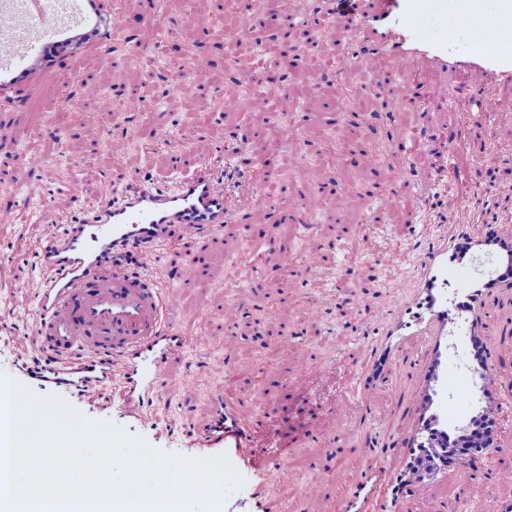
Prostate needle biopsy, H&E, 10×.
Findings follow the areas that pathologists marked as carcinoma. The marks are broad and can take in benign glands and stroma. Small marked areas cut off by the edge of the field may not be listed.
No carcinoma. Benign prostate.